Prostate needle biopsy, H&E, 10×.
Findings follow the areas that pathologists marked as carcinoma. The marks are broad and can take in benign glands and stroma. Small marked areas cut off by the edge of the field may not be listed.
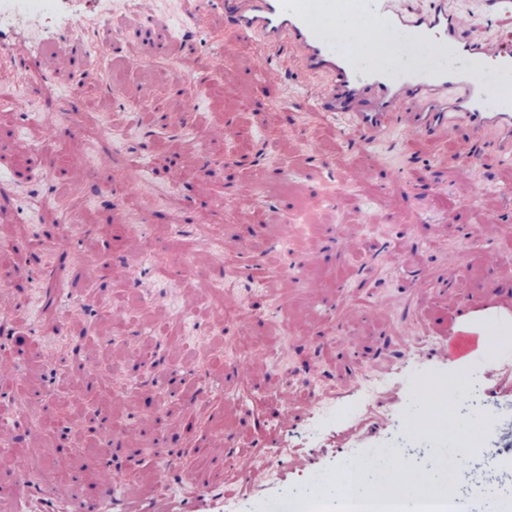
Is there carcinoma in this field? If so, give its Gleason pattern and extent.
Benign prostatic tissue; no carcinoma.